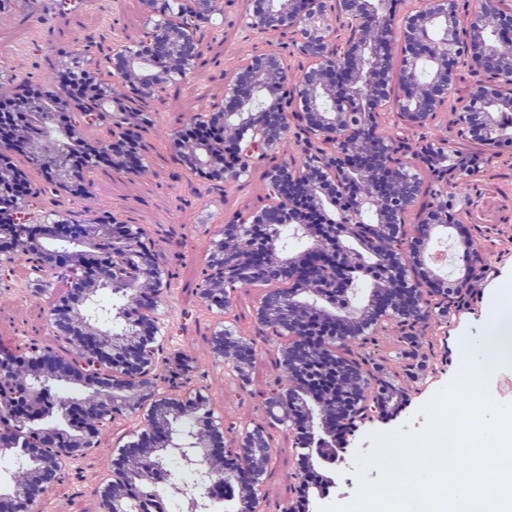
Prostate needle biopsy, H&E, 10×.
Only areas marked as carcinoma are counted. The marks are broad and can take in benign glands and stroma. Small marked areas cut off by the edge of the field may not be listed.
Adenocarcinoma of the prostate, Gleason pattern 4 in about 30% of the tissue.
There is a cribriform component.